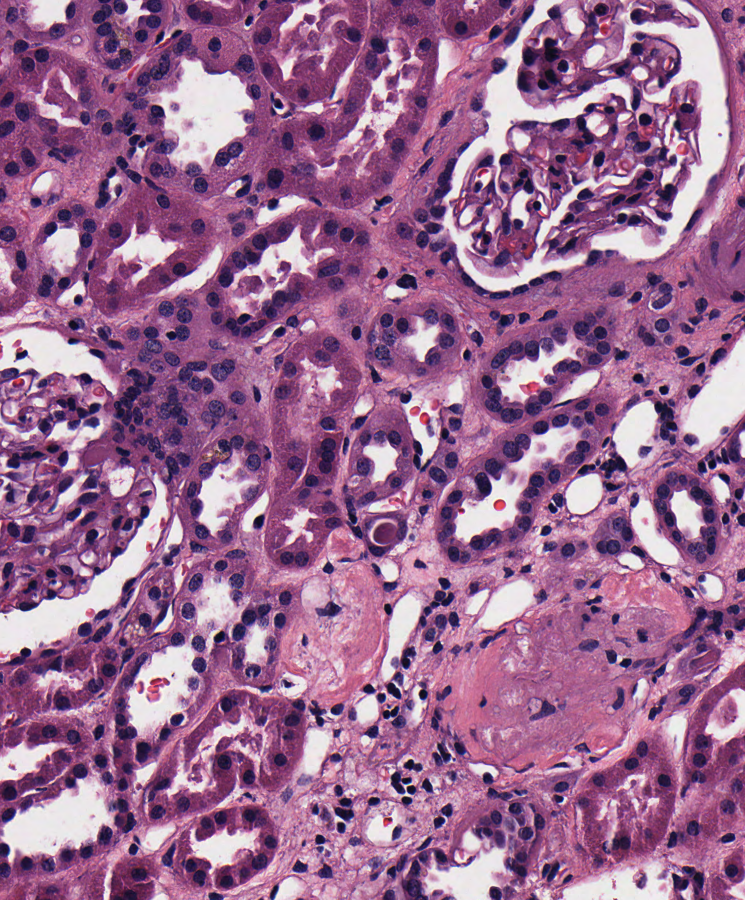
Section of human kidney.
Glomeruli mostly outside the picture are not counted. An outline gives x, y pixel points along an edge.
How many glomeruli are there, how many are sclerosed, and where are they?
3 glomeruli: 2 normal and 1 sclerosed.
Sclerosed:
- 699,605 617,567 485,604 433,679 448,771 536,795 621,762 683,694
Normal:
- 33,308 0,320 0,679 61,670 182,582 197,509 186,434 103,329 (cut by the edge)
- 715,0 502,0 417,136 413,241 481,295 570,321 651,282 718,210 744,30 (cut by the edge)